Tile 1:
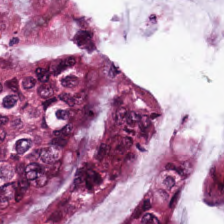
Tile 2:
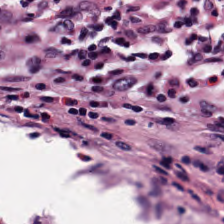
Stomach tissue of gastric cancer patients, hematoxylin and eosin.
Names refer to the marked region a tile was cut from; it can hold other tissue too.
Tile 1: tumor epithelium.
Tile 2: stroma.